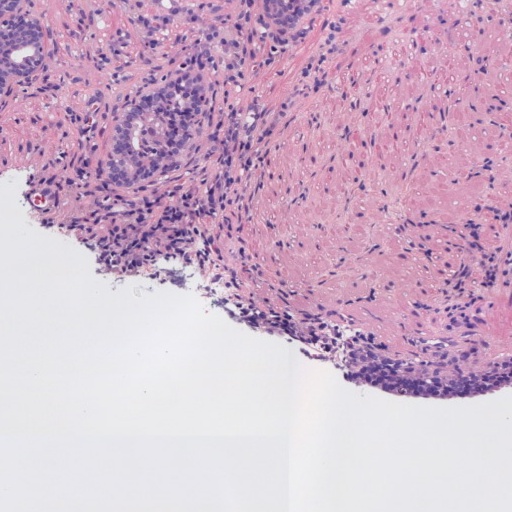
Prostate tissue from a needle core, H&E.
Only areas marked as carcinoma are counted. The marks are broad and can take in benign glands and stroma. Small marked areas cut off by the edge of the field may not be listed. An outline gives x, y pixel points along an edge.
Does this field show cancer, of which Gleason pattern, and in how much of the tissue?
Benign prostatic tissue; no carcinoma.